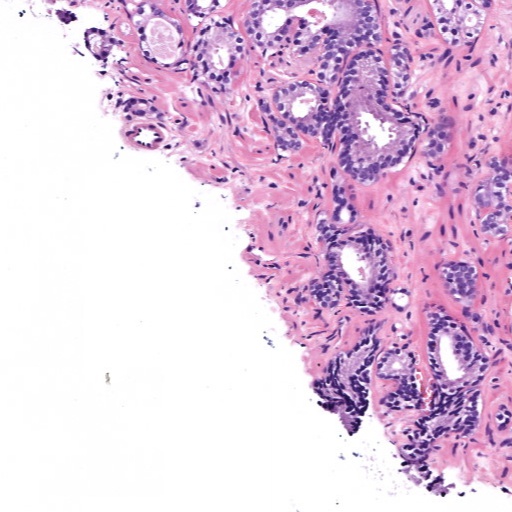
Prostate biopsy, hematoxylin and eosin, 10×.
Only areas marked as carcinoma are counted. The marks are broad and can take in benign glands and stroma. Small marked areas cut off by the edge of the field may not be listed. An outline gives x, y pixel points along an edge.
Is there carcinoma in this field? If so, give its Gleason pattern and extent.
Yes: adenocarcinoma, Gleason pattern 3.
Pattern 3 in about 35% of the tissue.
Pattern 3:
133,8 149,62 188,72 215,91 263,75 291,127 311,134 358,181 399,172 428,127 426,115 392,100 382,22 370,0 253,0 244,13 230,13 228,0 183,0 176,18 144,0
333,182 331,216 327,216 324,208 318,209 314,216 324,239 327,266 323,277 312,274 306,283 315,307 323,313 333,312 343,299 360,316 384,311 395,335 375,368 376,379 380,381 422,377 448,389 453,396 482,383 490,374 493,362 478,347 463,319 436,300 420,300 414,304 411,289 406,284 394,283 398,264 388,241 375,225 356,223 357,210 349,201 346,187 341,182
423,0 436,31 448,44 454,46 464,45 479,35 487,24 494,0